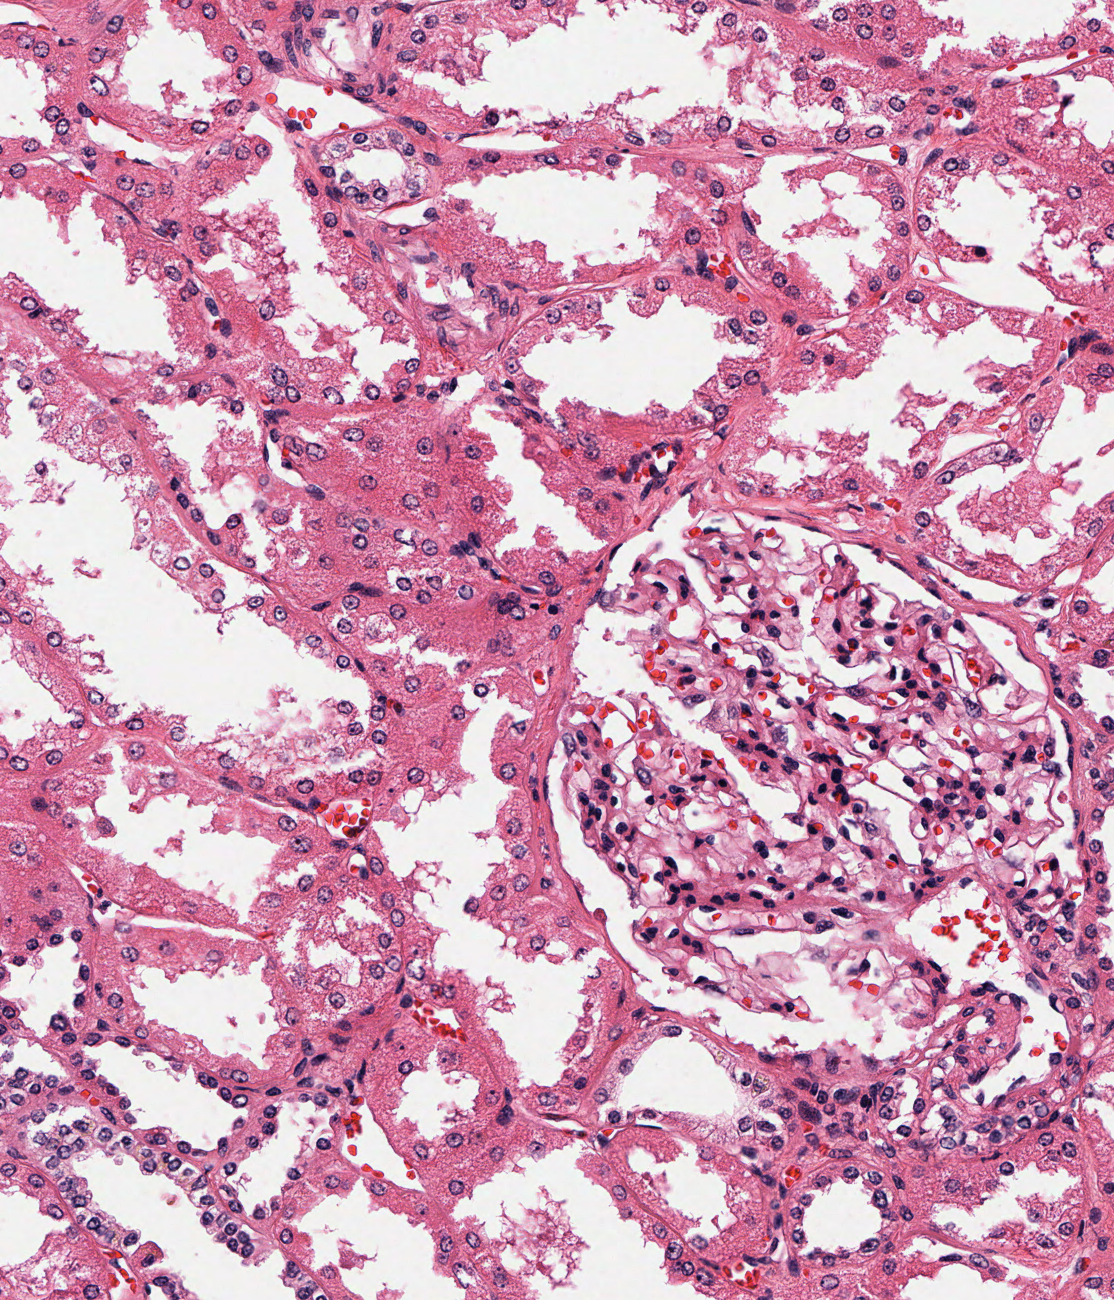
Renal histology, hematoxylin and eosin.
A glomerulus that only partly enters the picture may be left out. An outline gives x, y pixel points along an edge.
One non-sclerosed glomerulus.
Non-sclerosed:
- 618,515 527,709 563,929 629,1007 730,1060 940,1066 1033,1013 1091,918 1083,704 1017,616 924,546 723,473